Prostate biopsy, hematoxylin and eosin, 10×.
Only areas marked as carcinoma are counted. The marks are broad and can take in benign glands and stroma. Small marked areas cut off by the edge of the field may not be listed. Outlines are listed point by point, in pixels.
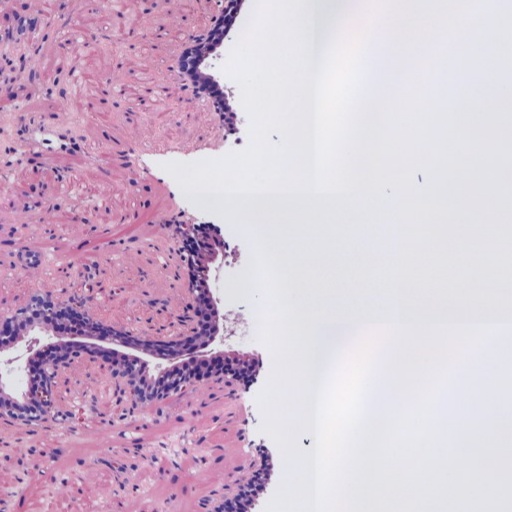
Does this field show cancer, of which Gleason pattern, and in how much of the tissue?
Benign prostatic tissue; no carcinoma.